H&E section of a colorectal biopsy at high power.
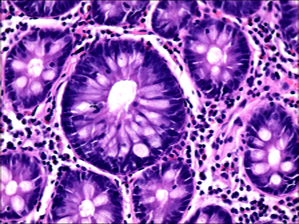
This is low-grade intraepithelial neoplasia.